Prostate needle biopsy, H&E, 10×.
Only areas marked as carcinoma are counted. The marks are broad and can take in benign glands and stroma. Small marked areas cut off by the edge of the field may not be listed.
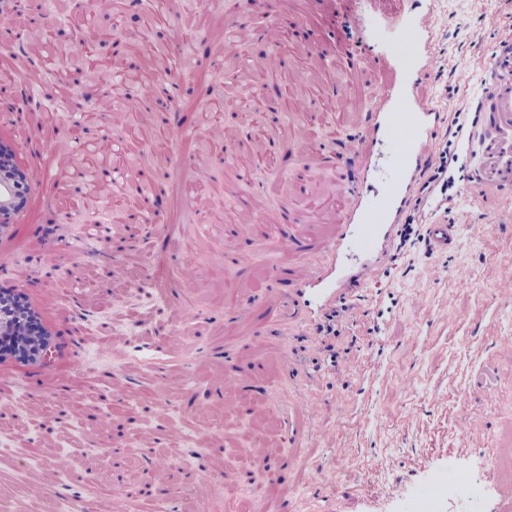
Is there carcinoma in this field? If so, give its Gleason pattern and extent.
No carcinoma. Benign prostate.